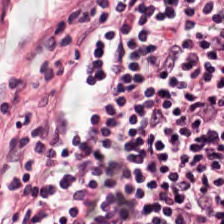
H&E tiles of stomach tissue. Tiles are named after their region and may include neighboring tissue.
Tissue type: lymphocyte aggregate.
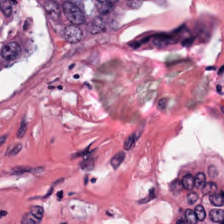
Tissue type: tumor epithelium.
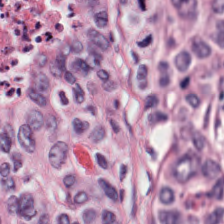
Tissue type: tumor epithelium.
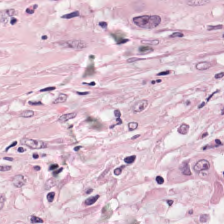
Tissue type: stroma.
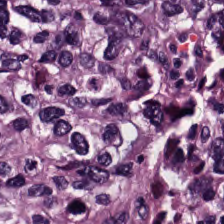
Tissue type: tumor epithelium.
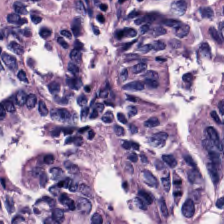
Tissue type: tumor epithelium.